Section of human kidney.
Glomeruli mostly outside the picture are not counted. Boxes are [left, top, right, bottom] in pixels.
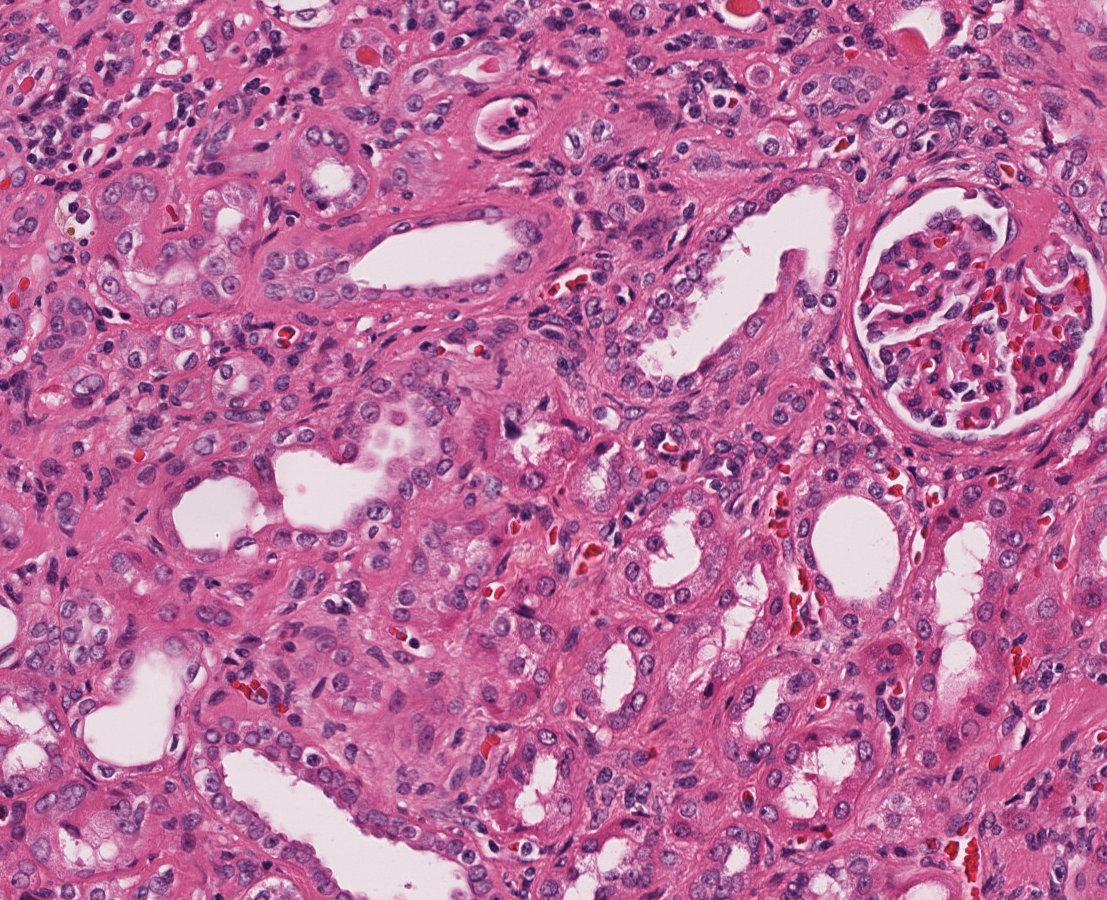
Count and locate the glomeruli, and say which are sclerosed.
One normal glomerulus.
Normal:
- [802, 159, 1106, 468] (cut by the edge)